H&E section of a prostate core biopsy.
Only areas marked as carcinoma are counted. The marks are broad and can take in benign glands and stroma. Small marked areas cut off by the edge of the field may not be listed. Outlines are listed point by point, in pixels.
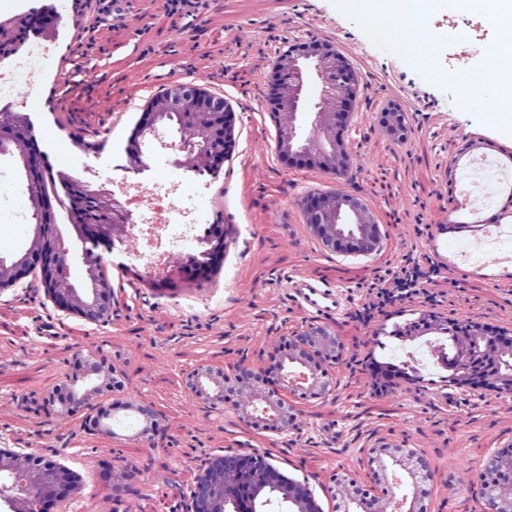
Adenocarcinoma, Gleason pattern 3 in under 5% of the tissue.
Pattern 3:
321,465 331,479 333,511 511,511 511,440 496,444 470,475 431,455 423,439 399,433